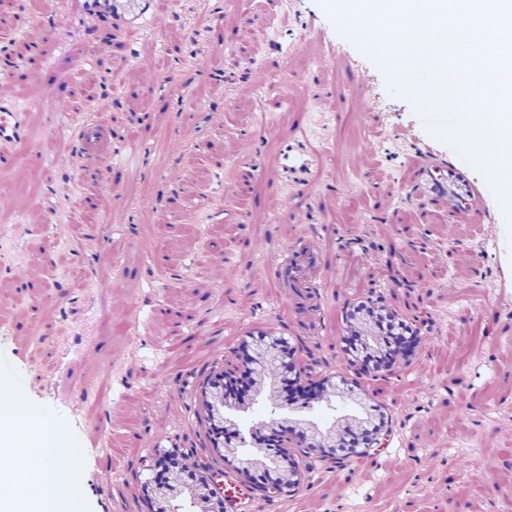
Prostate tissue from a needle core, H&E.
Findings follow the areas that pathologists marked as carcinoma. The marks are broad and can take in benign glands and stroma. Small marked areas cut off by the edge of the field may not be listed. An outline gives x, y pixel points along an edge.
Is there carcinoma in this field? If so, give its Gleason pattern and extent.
Benign prostatic tissue; no carcinoma.